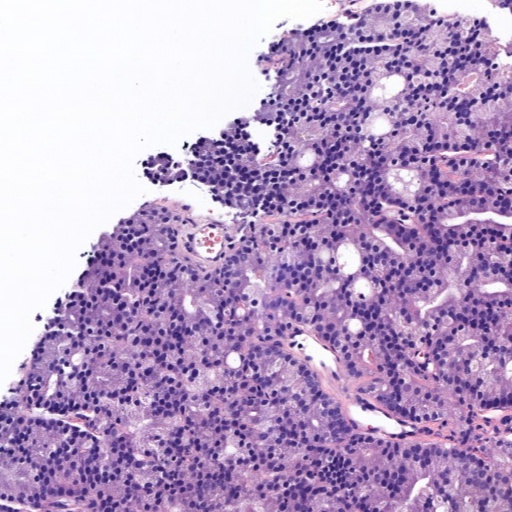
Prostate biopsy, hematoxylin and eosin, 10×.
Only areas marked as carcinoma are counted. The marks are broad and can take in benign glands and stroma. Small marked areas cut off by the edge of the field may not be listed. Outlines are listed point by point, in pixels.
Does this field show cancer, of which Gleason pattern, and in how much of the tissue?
Yes: adenocarcinoma of the prostate, Gleason pattern 4.
Pattern 4 in nearly all of the tissue.
Cribriform glands are present.
Pattern 4:
(511, 67) (406, 2) (284, 38) (226, 258) (132, 231) (0, 426) (0, 511) (511, 511)